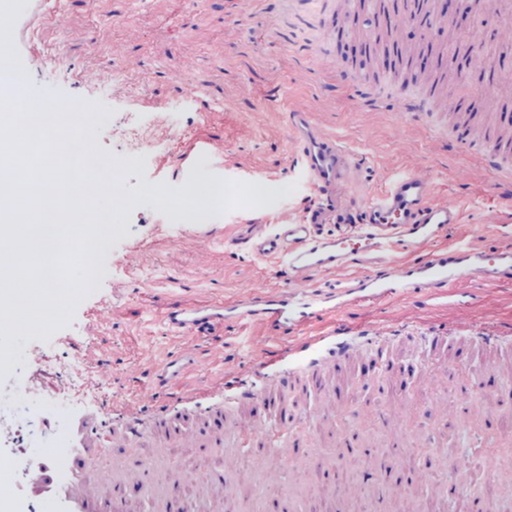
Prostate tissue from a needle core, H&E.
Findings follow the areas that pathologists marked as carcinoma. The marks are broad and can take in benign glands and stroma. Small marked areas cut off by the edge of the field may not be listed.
Benign prostatic tissue; no carcinoma.